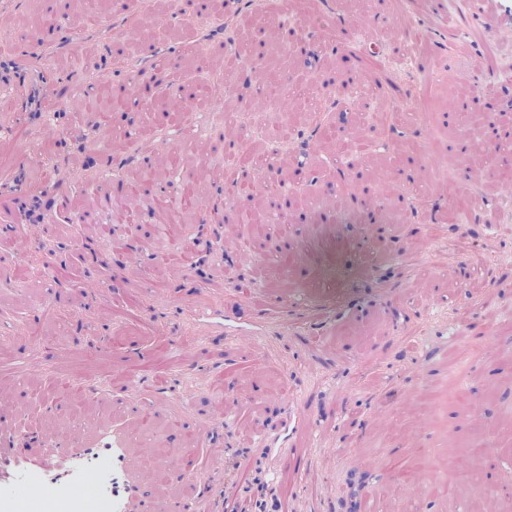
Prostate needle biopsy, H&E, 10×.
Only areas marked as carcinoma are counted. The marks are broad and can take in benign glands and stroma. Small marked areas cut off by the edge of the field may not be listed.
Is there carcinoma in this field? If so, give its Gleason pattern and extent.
No carcinoma. Benign prostate.